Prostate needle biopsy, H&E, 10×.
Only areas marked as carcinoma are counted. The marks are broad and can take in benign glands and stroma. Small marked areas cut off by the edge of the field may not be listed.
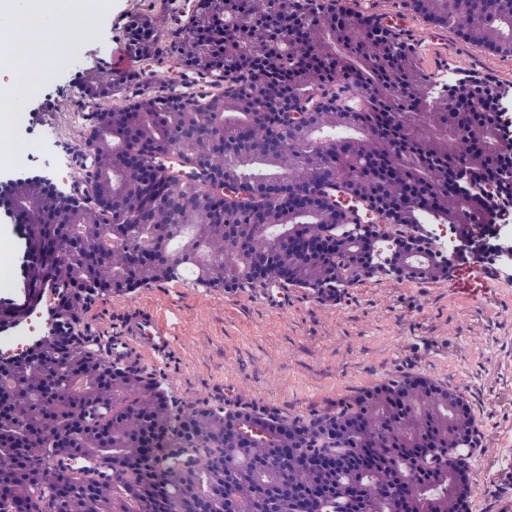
Diagnosis: adenocarcinoma of the prostate
Gleason pattern 4: about 75% of the tissue
There is a cribriform component.